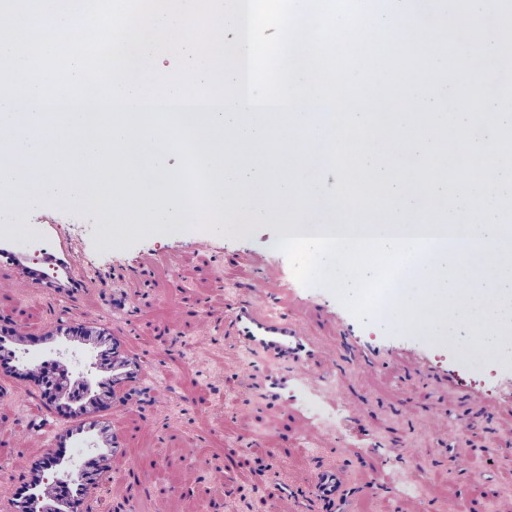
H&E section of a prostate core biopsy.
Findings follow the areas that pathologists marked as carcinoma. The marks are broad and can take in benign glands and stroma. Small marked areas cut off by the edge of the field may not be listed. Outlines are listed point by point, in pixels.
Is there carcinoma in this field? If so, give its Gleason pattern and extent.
Benign prostatic tissue; no carcinoma.